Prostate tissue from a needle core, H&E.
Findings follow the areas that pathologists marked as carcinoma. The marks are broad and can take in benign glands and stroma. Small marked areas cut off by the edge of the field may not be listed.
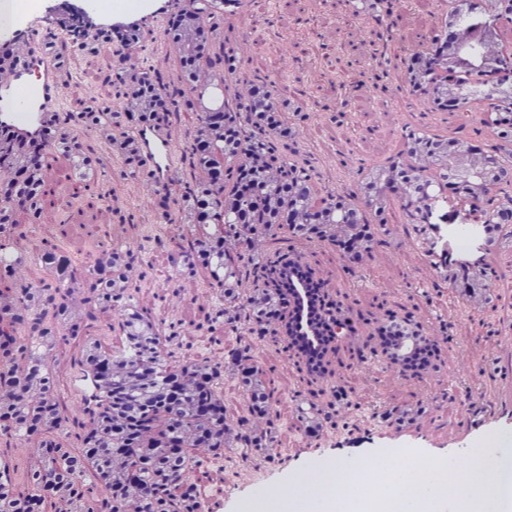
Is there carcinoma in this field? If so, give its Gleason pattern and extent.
Yes: adenocarcinoma, Gleason patterns 4 and 5.
Pattern 4 in about 65% and pattern 5 in about 25% of the tissue.